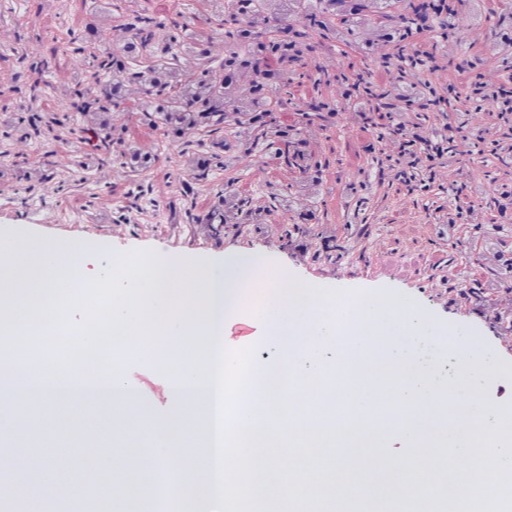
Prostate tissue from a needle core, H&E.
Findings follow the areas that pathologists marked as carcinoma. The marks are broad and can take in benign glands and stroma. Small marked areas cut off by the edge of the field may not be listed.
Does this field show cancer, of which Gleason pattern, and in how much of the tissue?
Yes: adenocarcinoma of the prostate, Gleason pattern 5.
Pattern 5 in nearly all of the tissue.